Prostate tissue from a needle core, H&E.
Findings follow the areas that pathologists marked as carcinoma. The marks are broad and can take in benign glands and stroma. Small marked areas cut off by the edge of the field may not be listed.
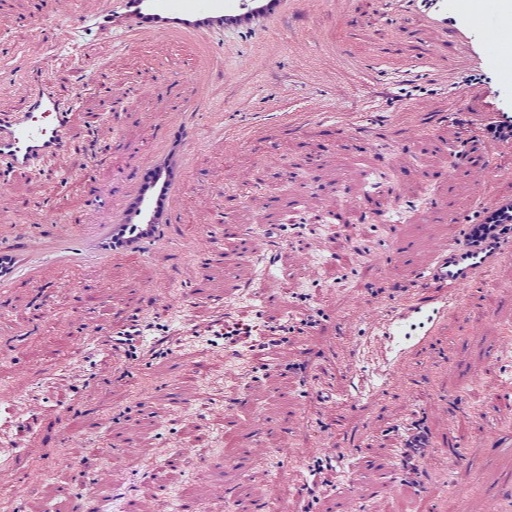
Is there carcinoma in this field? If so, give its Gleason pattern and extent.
No carcinoma. Benign prostate.